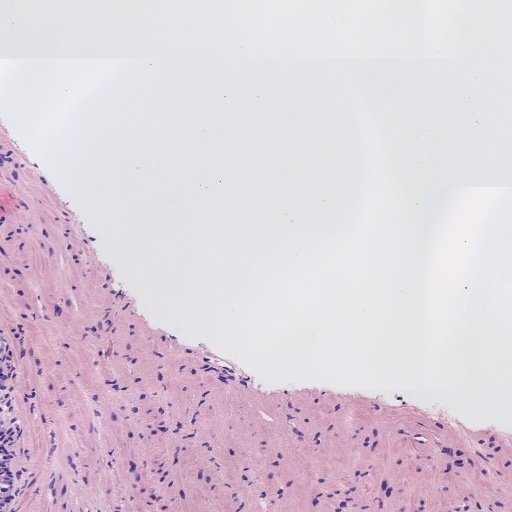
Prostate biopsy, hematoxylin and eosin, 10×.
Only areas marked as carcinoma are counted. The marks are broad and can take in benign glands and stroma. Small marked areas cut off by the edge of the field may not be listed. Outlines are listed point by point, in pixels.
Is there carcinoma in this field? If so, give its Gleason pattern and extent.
No carcinoma. Benign prostate.